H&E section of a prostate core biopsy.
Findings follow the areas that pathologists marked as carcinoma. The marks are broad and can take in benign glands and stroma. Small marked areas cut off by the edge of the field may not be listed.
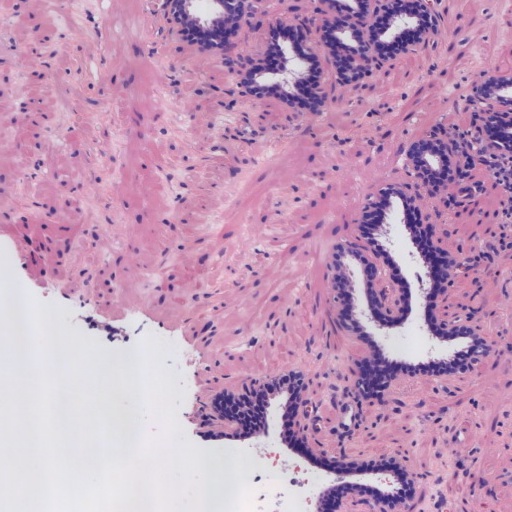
No carcinoma. Benign prostate.